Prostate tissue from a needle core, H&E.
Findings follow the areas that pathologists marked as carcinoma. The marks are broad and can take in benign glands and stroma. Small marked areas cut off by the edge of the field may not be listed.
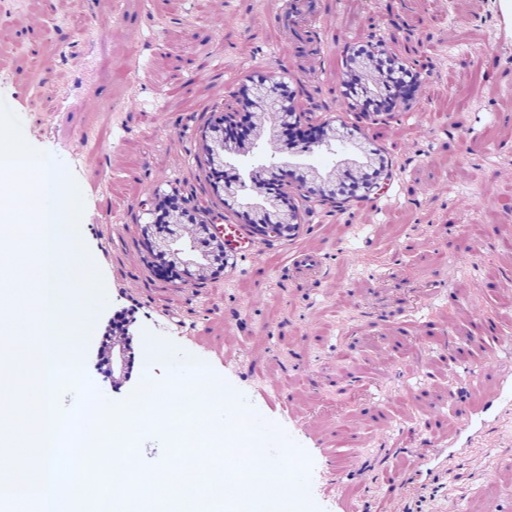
Benign prostatic tissue; no carcinoma.